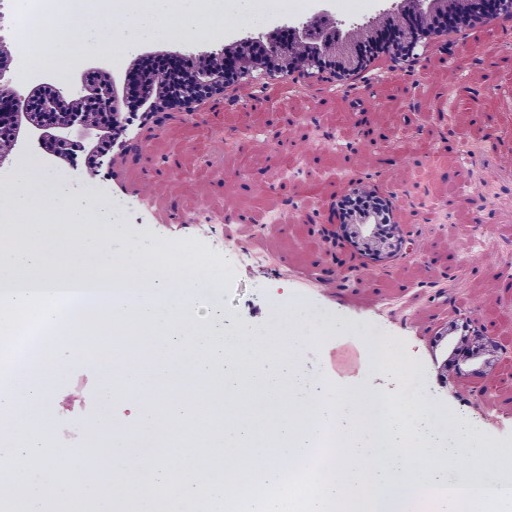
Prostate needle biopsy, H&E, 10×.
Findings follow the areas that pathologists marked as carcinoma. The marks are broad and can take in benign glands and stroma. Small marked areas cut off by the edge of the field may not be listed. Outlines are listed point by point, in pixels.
Benign prostatic tissue; no carcinoma.